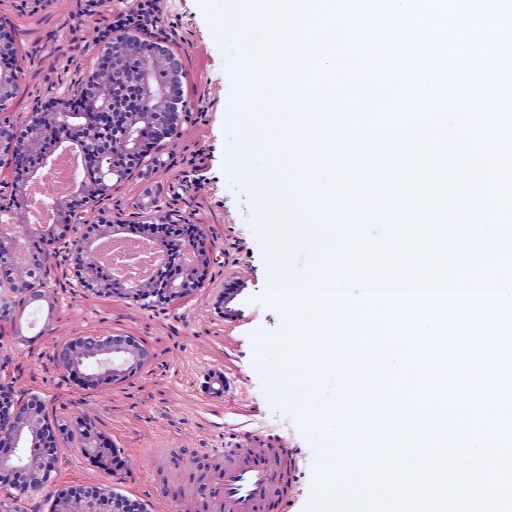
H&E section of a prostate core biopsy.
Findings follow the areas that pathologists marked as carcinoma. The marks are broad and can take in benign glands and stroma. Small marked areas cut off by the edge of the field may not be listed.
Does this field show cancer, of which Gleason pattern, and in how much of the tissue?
Yes: adenocarcinoma, Gleason pattern 4.
Pattern 4 in about 35% of the tissue.
No cribriform glands.